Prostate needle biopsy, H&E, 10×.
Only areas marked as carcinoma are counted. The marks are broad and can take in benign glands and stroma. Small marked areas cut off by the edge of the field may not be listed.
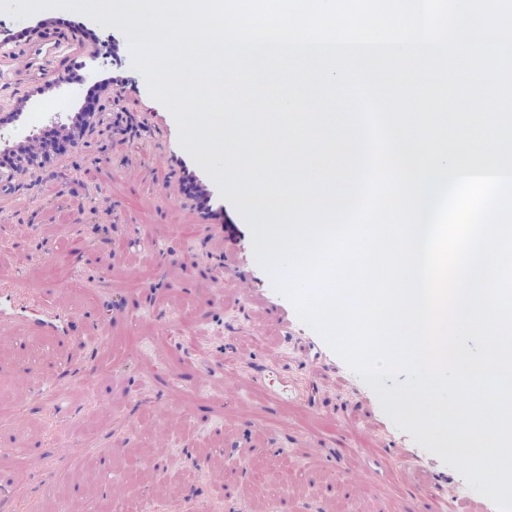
No carcinoma. Benign prostate.